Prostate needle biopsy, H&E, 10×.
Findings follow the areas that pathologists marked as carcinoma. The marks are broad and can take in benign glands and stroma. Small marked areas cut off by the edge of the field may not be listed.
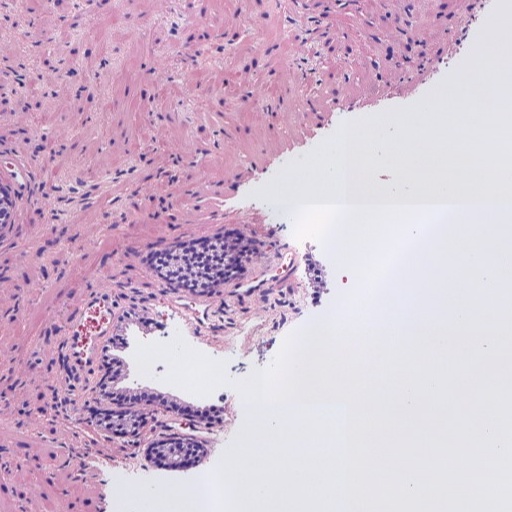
Benign prostatic tissue; no carcinoma.